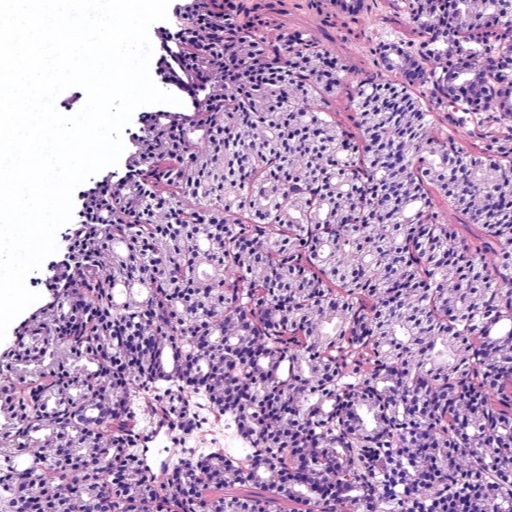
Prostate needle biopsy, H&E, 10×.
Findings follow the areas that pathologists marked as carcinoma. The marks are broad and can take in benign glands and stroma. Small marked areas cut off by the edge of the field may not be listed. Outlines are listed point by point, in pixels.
Diagnosis: adenocarcinoma of the prostate
Gleason pattern 4: nearly all of the tissue
Cribriform pattern: absent.
Pattern 4:
248,0 0,381 0,511 511,511 511,0